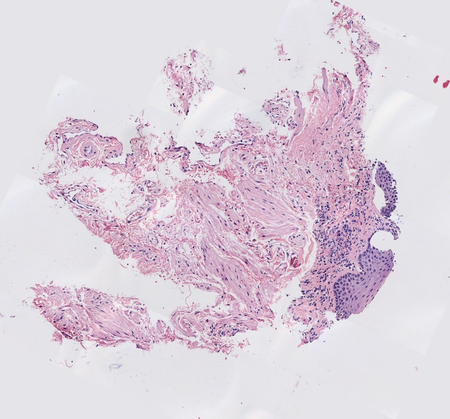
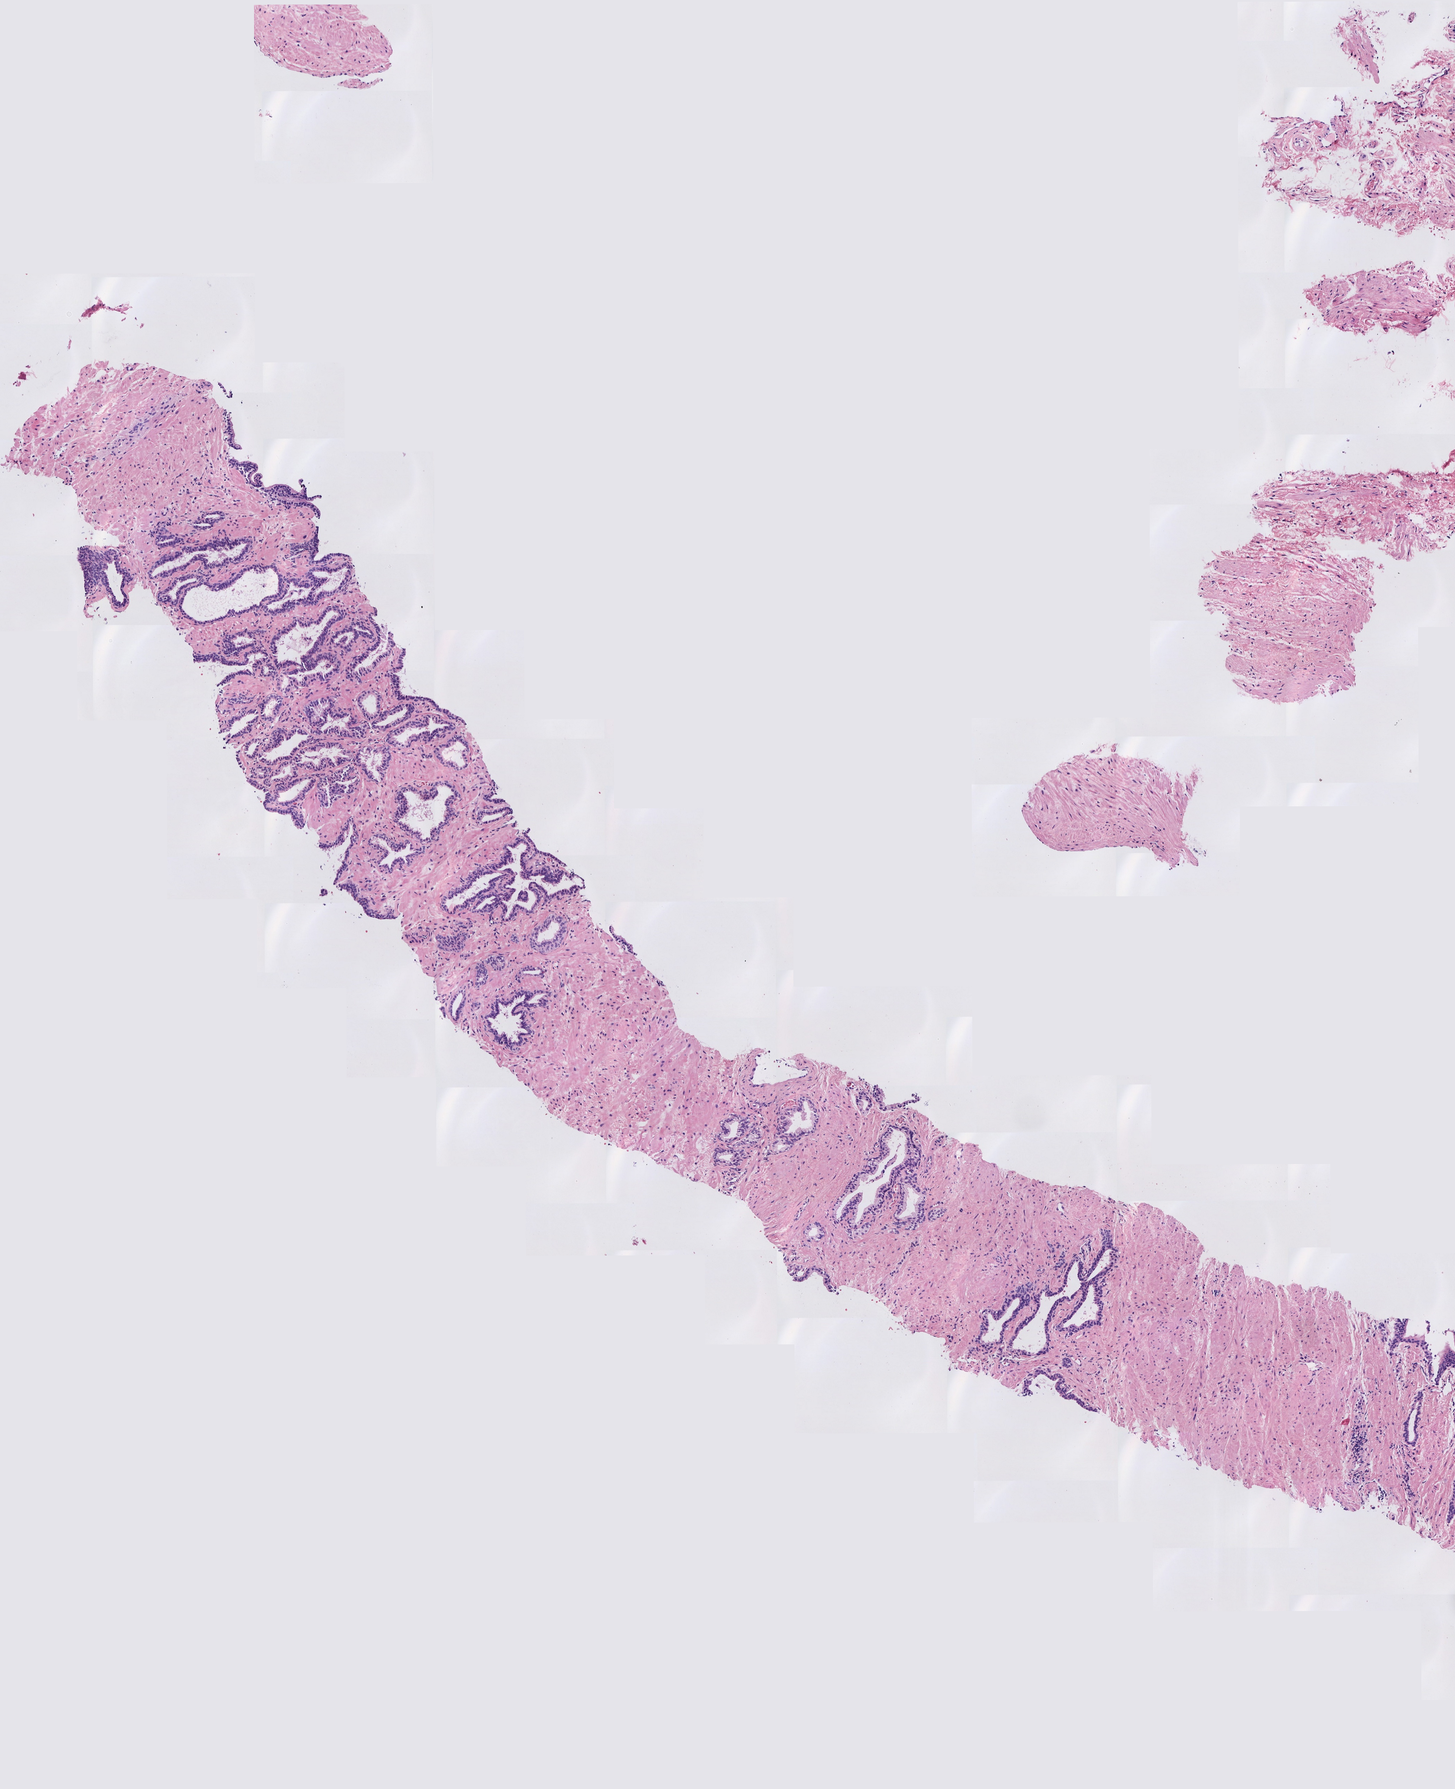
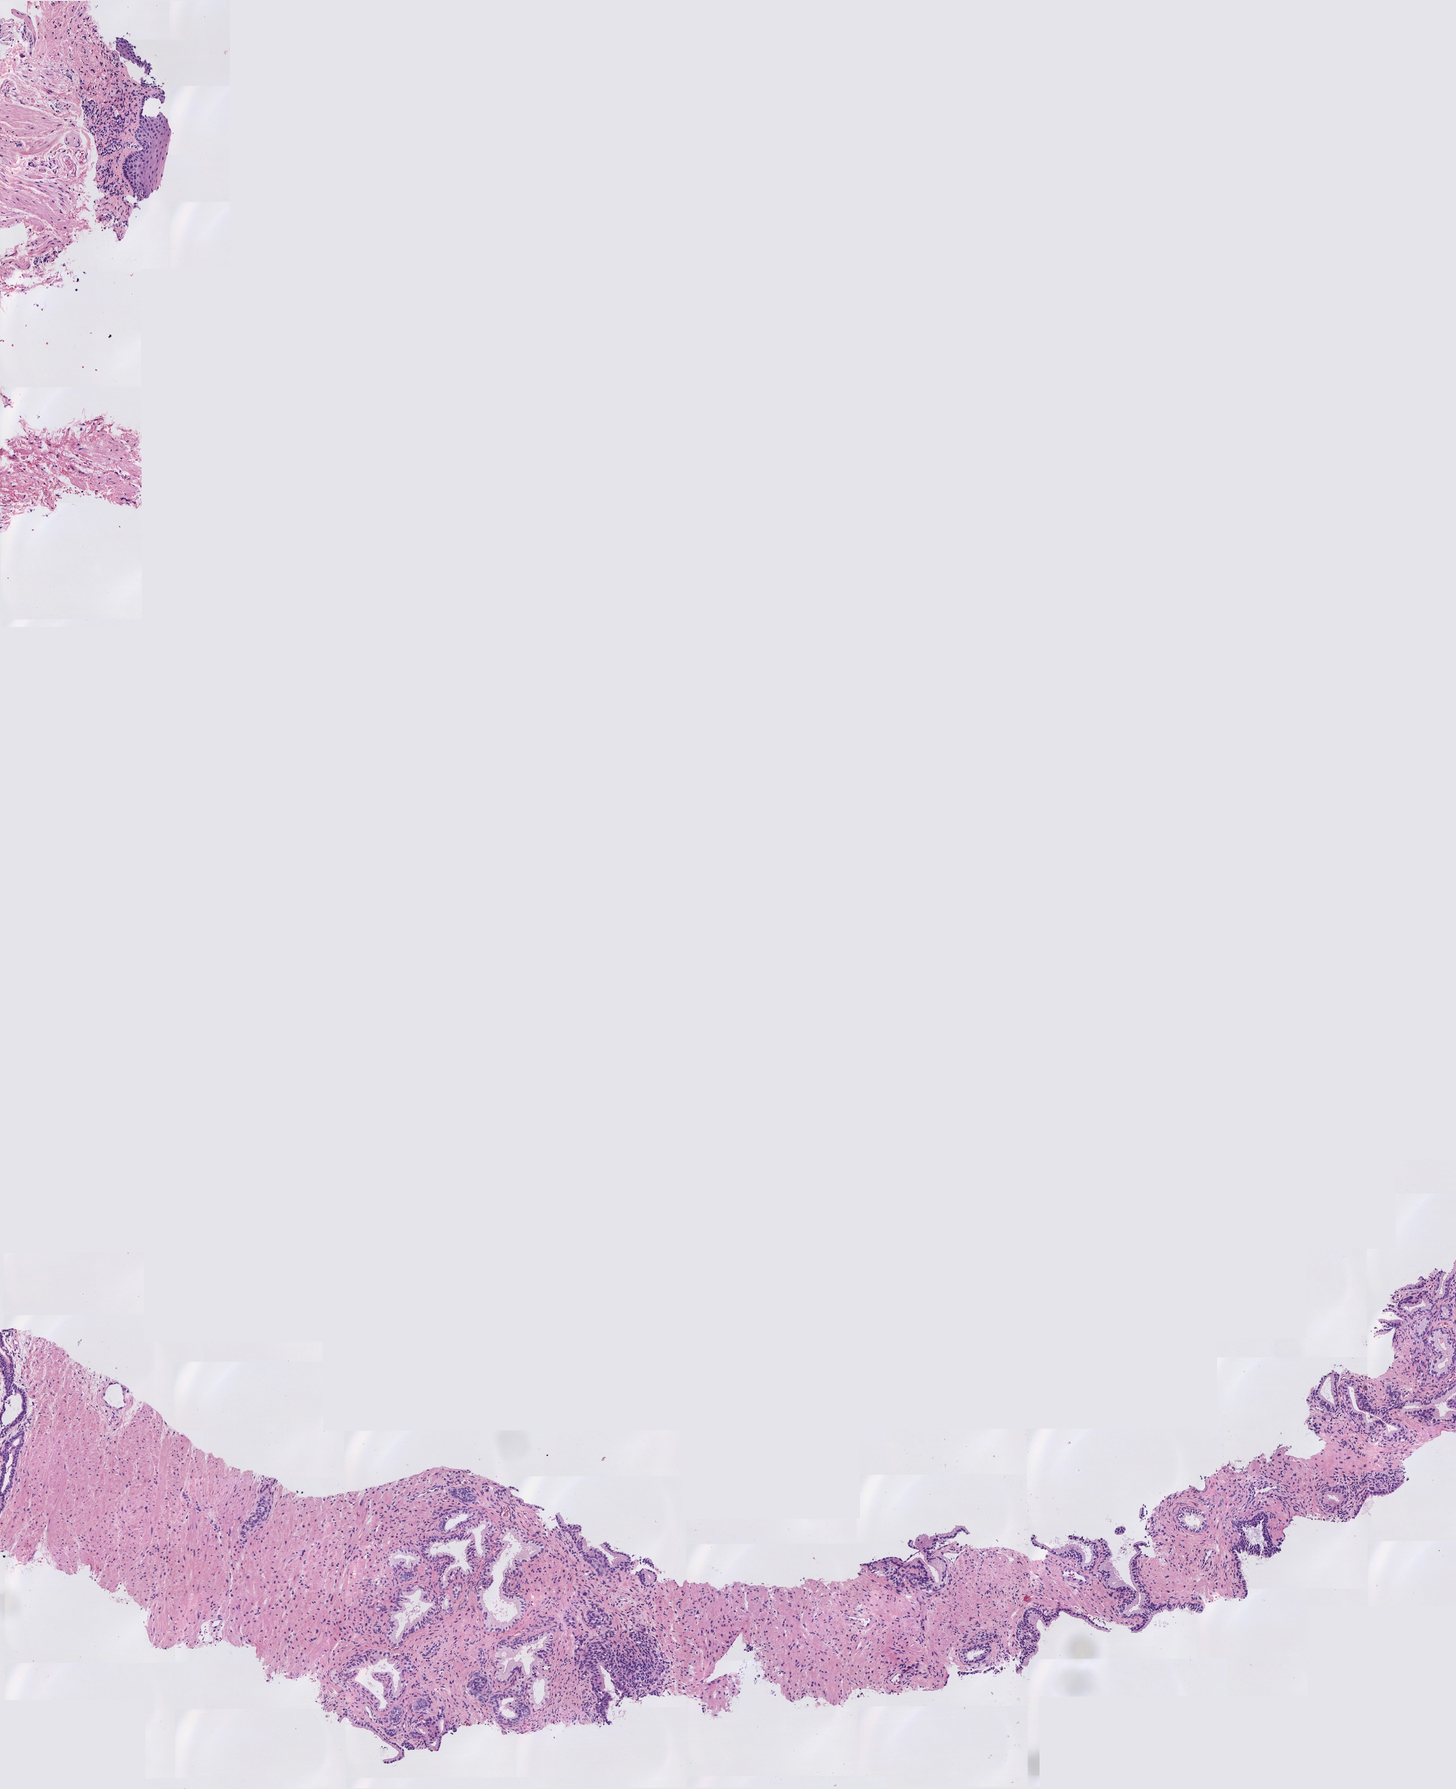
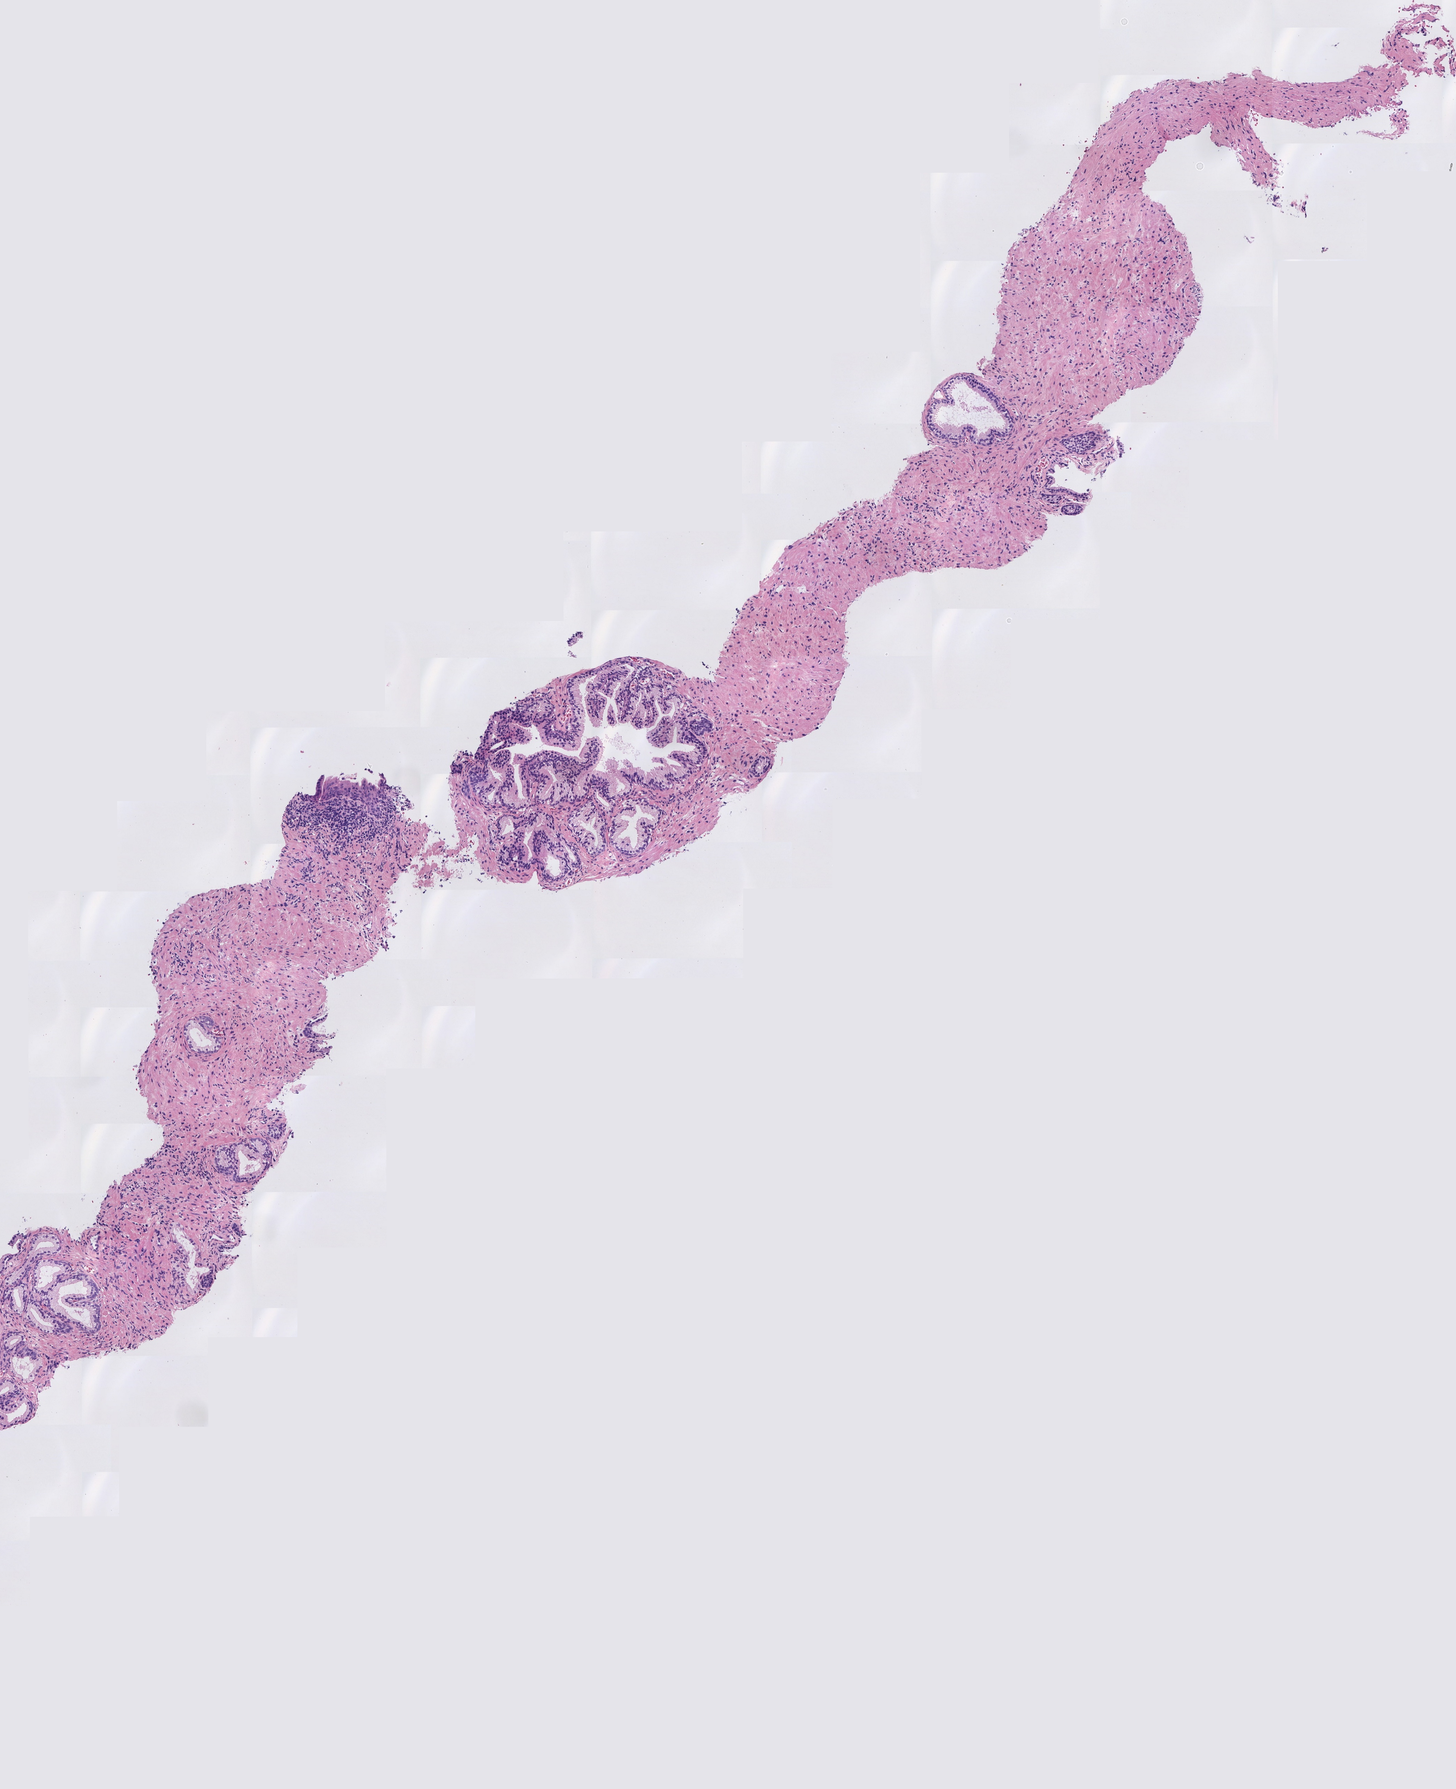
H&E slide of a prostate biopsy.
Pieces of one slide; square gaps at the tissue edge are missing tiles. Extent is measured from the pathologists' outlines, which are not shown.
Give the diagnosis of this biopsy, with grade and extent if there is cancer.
Benign prostatic tissue; no carcinoma.